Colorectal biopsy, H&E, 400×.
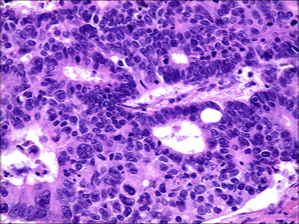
Impression: colorectal adenocarcinoma.